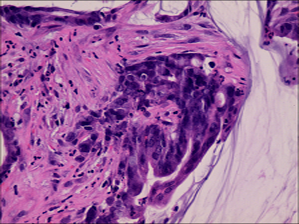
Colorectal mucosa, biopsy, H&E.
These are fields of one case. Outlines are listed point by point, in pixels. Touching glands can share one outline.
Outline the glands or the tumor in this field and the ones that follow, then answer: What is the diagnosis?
Tumor in the picture above:
(0, 6) (0, 19) (7, 24) (29, 28) (38, 33) (60, 30) (66, 26) (94, 32) (112, 26) (120, 16) (118, 8) (106, 12) (99, 10) (80, 12) (58, 7)
(2, 110) (0, 110) (0, 131) (3, 134) (7, 155) (4, 162) (0, 165) (0, 184) (7, 177) (12, 177) (18, 169) (21, 170) (25, 162) (16, 124)
(206, 55) (116, 64) (104, 94) (56, 134) (55, 147) (85, 168) (109, 146) (116, 152) (113, 193) (88, 210) (86, 223) (143, 223) (152, 199) (177, 187) (215, 141) (225, 140) (246, 96) (222, 82)
(272, 0) (265, 19) (266, 31) (271, 31) (277, 36) (298, 39) (298, 0)
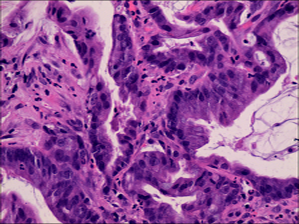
Tumor in the picture above:
(49, 0) (44, 15) (83, 61) (89, 121) (44, 126) (33, 147) (0, 142) (0, 167) (38, 189) (62, 223) (220, 223) (241, 198) (298, 192) (296, 178) (196, 156) (208, 135) (192, 122) (211, 112) (230, 125) (273, 85) (285, 63) (272, 33) (298, 13) (298, 0) (194, 0) (175, 13) (188, 28) (167, 22) (155, 0) (113, 0) (109, 72) (120, 101) (111, 125) (120, 148) (112, 163) (111, 99) (97, 75) (103, 41) (80, 10)
(22, 10) (13, 10) (0, 23) (0, 47) (10, 46) (14, 36) (32, 27) (32, 20)
(0, 193) (0, 223) (42, 223) (37, 209) (17, 192)
Adenocarcinoma.